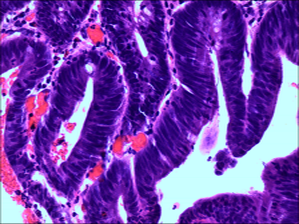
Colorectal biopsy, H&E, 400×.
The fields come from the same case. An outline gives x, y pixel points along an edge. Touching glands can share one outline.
Epithelium in the picture above:
0,21 3,19 3,16 7,11 20,9 29,0 0,0
7,40 0,43 0,74 13,67 17,67 19,73 10,91 4,150 23,188 47,211 53,223 65,223 60,212 61,206 39,183 30,178 33,167 25,151 27,137 20,124 21,107 26,95 42,80 51,65 47,62 47,55 39,42 23,38
96,50 83,51 61,65 45,124 35,134 38,165 47,182 68,197 85,171 111,149 109,138 119,111 122,85 116,63
52,45 71,40 81,28 93,0 39,0 36,17
298,0 279,0 262,16 252,46 246,96 240,84 246,46 242,6 231,0 190,0 173,13 179,88 148,142 135,154 112,162 107,173 89,187 82,203 85,223 122,223 116,207 119,197 128,223 157,223 156,181 186,158 200,129 218,109 212,51 230,116 227,146 216,154 215,173 233,166 259,141 271,119 280,84 278,52 298,64
101,0 101,23 119,52 130,89 122,129 133,135 146,130 170,77 160,0
298,149 264,164 261,193 200,199 181,213 179,223 298,223
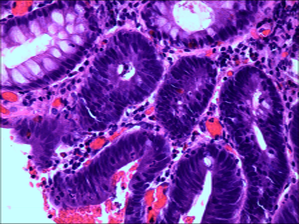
Epithelium in the picture above:
89,0 53,0 25,15 1,19 0,88 44,87 82,61 100,32
141,34 125,29 112,34 106,47 96,54 91,75 84,79 70,110 51,118 36,114 0,118 0,127 14,128 32,147 33,154 28,158 34,168 44,172 60,144 82,143 92,130 116,123 147,95 161,69 154,48
167,143 157,132 142,128 118,136 68,174 57,172 50,198 66,209 83,213 91,204 115,196 116,171 136,160 138,167 126,194 124,223 140,223 140,201 144,189 170,160
141,14 150,33 170,46 215,46 248,30 258,0 148,0
208,57 180,58 170,67 154,95 155,120 174,140 182,141 190,136 212,94 215,69
232,154 221,147 205,146 186,155 178,163 176,185 167,196 161,223 178,223 199,193 207,170 212,176 212,191 201,223 232,223 241,181
245,65 222,84 220,107 248,182 240,221 267,223 267,214 288,183 282,107 266,74
298,183 295,185 292,194 279,208 279,223 298,223
293,105 291,108 292,117 291,118 290,135 292,142 291,146 294,154 294,161 298,168 298,103
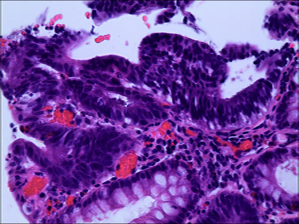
Epithelium in the picture above:
0,55 0,88 23,133 45,145 39,148 17,139 7,159 10,190 29,223 95,223 108,210 134,204 144,195 154,199 152,207 130,223 183,223 199,201 195,170 172,158 125,178 111,178 52,214 38,211 21,177 26,162 47,176 50,193 73,193 133,144 126,134 100,123 84,128 51,123 47,115 54,105 94,109 136,127 177,116 210,131 248,126 280,92 277,126 298,130 298,57 288,44 269,52 258,52 248,44 228,45 217,54 203,42 152,33 140,43 136,63 116,55 76,60 67,54 71,40 66,31 41,39 27,30 22,40 8,44
90,7 92,17 102,20 119,16 125,12 133,13 150,6 163,7 166,11 157,20 159,23 168,21 175,14 179,3 178,0 92,0
196,223 265,223 259,210 241,194 221,192 211,199
298,145 274,148 250,162 243,177 256,200 266,201 272,208 298,210 298,189 287,193 276,183 274,177 275,168 285,160 298,163
275,0 279,9 269,18 265,27 274,30 278,36 286,32 298,40 298,0
Diagnosis: high-grade dysplasia (intraepithelial neoplasia).